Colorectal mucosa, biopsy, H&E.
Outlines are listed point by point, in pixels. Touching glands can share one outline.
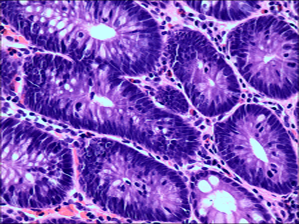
Diagnosis: low-grade dysplasia (intraepithelial neoplasia).
Glands:
0,0 1,22 72,59 26,58 27,109 129,138 177,161 193,154 199,132 156,108 124,78 147,75 159,56 160,29 134,0
0,116 0,195 9,204 25,208 59,203 69,188 72,170 66,143 16,118
90,141 82,174 94,201 134,220 176,221 187,215 187,192 175,171 118,142
151,92 158,102 168,108 174,108 180,112 187,110 187,102 184,96 173,87 161,86 156,92
169,35 164,54 191,102 207,116 228,110 239,96 239,86 223,56 198,31 184,27
187,0 188,5 193,9 220,20 244,18 255,8 257,0
192,177 195,215 202,223 274,223 250,192 222,174 204,171
214,125 218,149 226,156 227,164 247,182 277,193 287,193 296,184 296,163 288,135 269,110 260,105 241,105
232,28 228,34 230,51 251,85 275,99 298,92 298,34 281,16 259,16